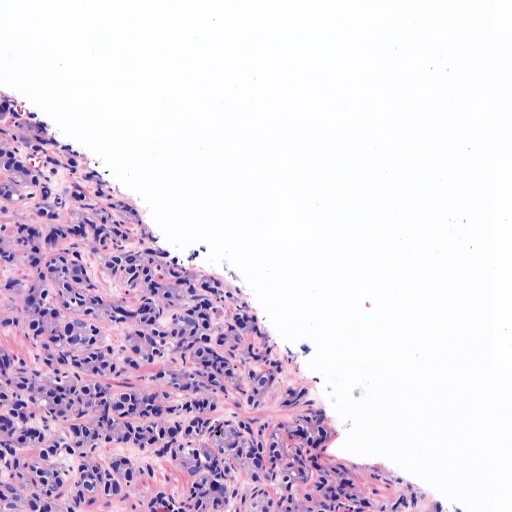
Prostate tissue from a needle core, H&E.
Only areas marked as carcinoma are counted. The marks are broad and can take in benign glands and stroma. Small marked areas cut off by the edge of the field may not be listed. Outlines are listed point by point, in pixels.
Diagnosis: adenocarcinoma
Gleason pattern 5: about 80% of the tissue
Pattern 5:
0,115 0,511 227,511 275,402 265,344